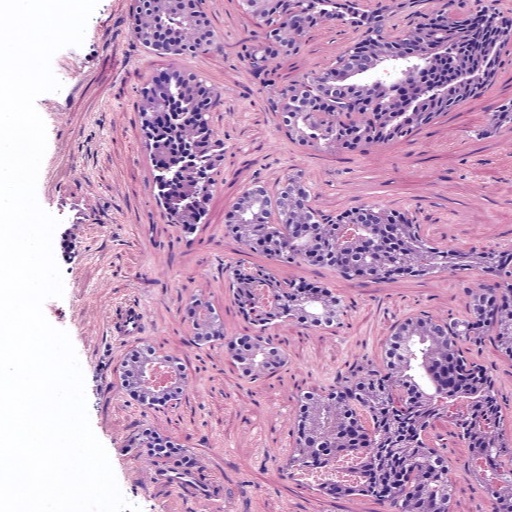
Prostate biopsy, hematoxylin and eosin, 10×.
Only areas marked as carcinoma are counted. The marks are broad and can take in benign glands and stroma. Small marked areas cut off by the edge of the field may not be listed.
Adenocarcinoma, Gleason pattern 4 in about 35% of the tissue.
No cribriform glands.